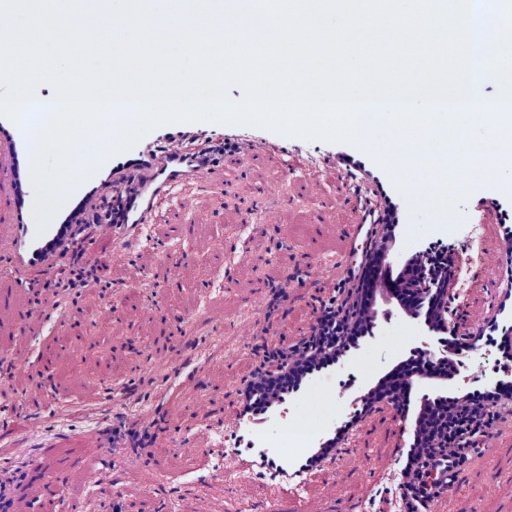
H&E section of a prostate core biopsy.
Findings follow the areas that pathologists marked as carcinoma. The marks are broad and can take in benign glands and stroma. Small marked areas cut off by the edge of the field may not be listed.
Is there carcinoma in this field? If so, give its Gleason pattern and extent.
No carcinoma. Benign prostate.